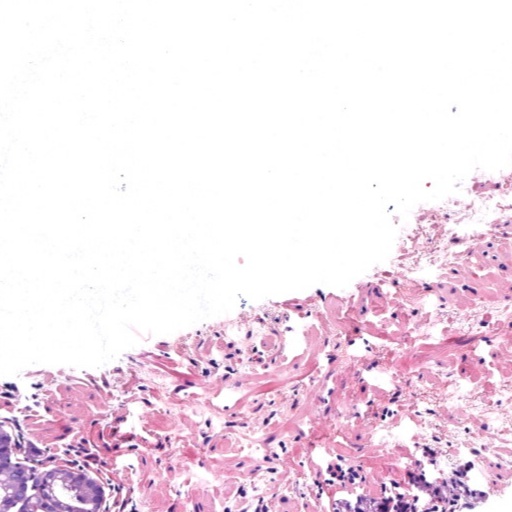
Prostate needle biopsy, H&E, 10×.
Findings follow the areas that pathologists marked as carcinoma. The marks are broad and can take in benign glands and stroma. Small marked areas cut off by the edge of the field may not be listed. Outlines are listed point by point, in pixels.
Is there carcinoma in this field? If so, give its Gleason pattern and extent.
Yes: adenocarcinoma, Gleason pattern 3.
Pattern 3 in under 5% of the tissue.
Pattern 3:
0,464 0,511 103,511 106,507 104,490 91,475 71,465 49,461